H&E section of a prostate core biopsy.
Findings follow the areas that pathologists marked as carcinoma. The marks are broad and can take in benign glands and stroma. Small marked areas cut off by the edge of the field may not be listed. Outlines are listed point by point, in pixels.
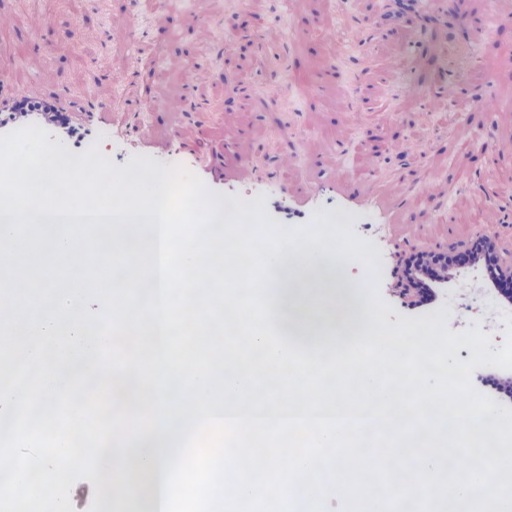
Benign prostatic tissue; no carcinoma.